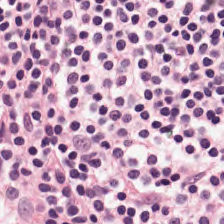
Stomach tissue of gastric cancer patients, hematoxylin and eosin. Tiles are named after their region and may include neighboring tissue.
Tissue class: lymphocyte aggregate.